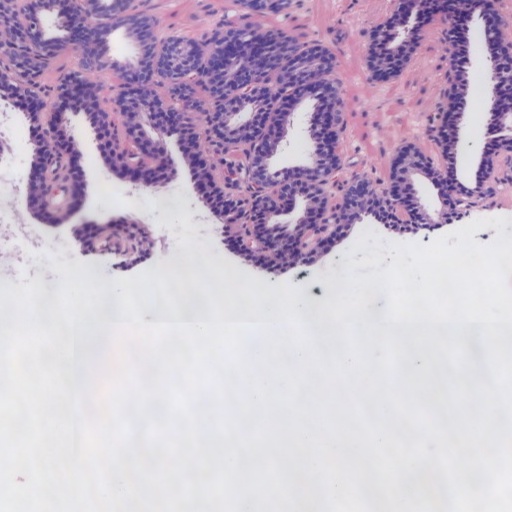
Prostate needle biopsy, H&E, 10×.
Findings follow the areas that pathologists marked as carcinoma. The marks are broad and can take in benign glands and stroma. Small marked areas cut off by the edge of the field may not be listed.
No carcinoma. Benign prostate.